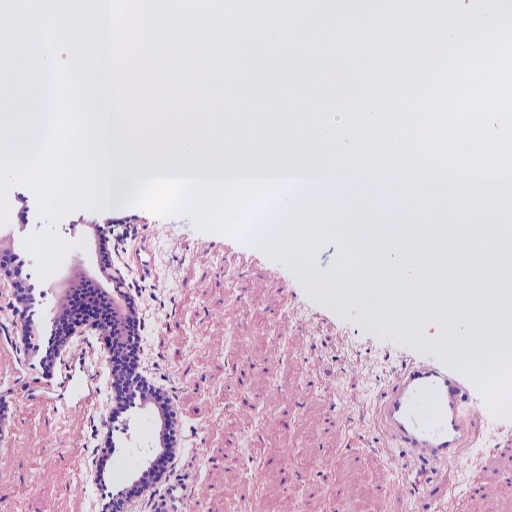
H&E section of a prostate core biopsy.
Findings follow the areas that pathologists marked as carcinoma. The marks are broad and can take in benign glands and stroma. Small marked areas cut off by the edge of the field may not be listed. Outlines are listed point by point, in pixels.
No carcinoma. Benign prostate.